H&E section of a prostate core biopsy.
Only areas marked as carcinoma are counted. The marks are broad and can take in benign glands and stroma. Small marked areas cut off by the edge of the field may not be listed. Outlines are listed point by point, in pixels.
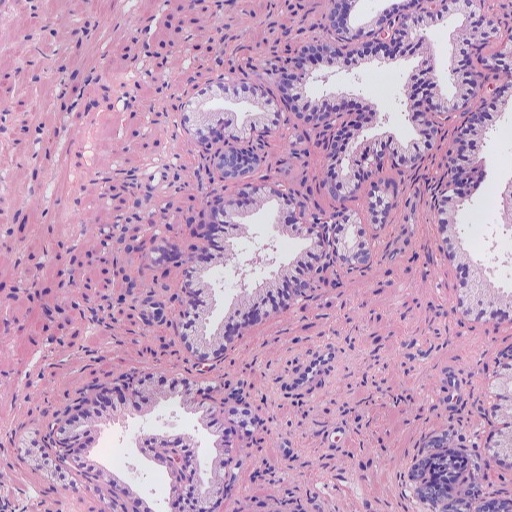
Benign prostatic tissue; no carcinoma.